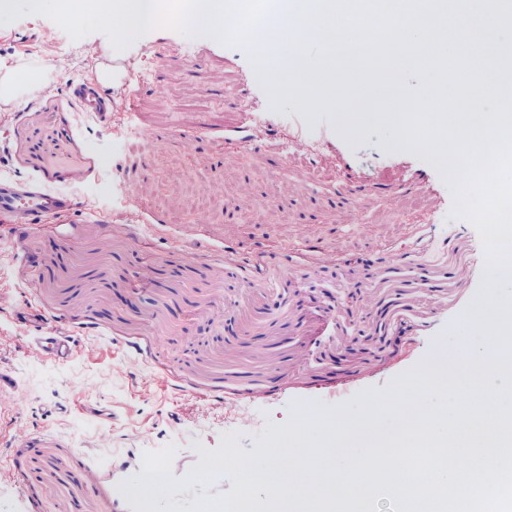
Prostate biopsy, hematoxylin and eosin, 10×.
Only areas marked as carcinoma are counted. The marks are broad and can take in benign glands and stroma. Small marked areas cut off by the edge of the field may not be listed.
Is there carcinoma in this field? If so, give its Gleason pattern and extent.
No carcinoma. Benign prostate.